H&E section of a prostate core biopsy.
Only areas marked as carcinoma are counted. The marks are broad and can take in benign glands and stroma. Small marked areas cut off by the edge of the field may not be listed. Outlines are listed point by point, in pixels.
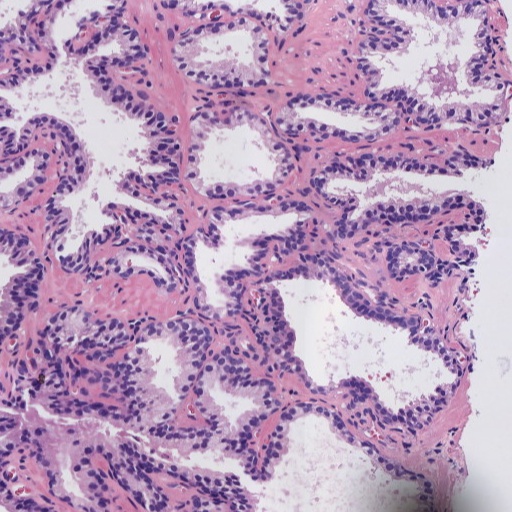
Benign prostatic tissue; no carcinoma.